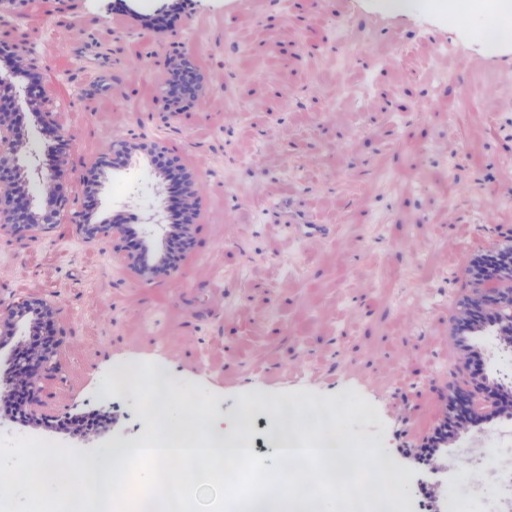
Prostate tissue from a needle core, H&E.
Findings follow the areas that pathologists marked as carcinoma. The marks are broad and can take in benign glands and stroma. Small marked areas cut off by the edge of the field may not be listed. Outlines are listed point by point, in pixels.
No carcinoma. Benign prostate.